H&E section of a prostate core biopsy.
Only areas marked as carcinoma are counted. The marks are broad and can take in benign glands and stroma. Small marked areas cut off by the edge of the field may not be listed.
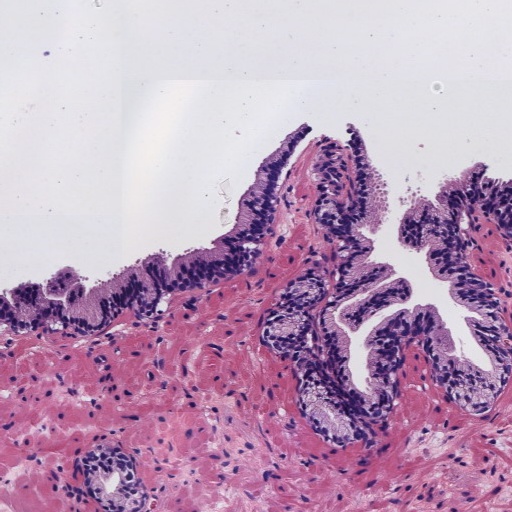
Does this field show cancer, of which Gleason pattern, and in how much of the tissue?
Benign prostatic tissue; no carcinoma.